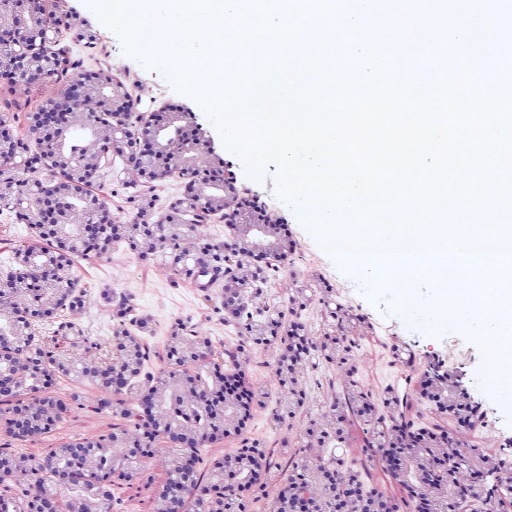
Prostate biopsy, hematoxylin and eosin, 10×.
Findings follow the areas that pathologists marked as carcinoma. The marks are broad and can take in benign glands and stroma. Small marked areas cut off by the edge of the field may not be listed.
Adenocarcinoma of the prostate, Gleason pattern 4 in nearly all of the tissue.